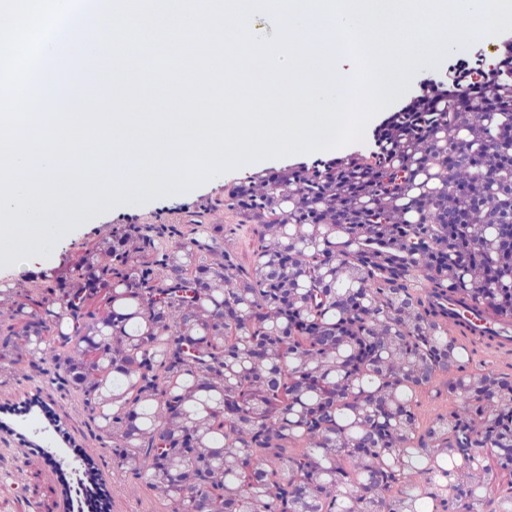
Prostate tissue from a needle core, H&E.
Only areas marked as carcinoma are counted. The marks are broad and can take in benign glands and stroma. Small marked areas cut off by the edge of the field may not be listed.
Prostatic adenocarcinoma, Gleason pattern 4 in about 90% of the tissue.
Cribriform pattern: absent.